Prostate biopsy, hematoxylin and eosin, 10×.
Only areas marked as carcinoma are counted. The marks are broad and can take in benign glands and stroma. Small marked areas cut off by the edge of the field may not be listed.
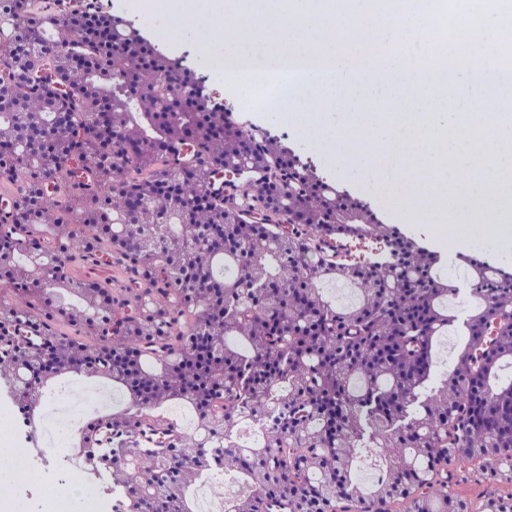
Prostatic adenocarcinoma, Gleason pattern 4 in nearly all of the tissue.